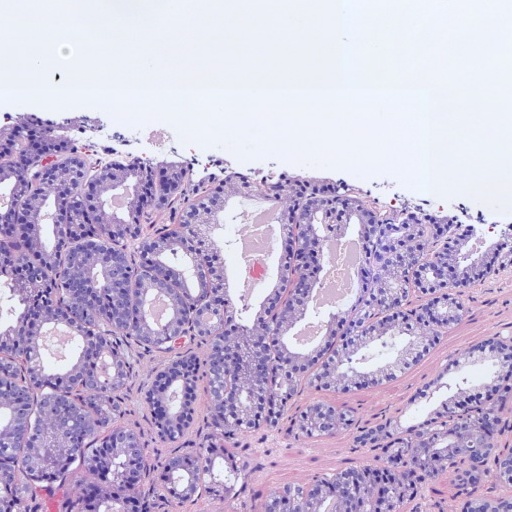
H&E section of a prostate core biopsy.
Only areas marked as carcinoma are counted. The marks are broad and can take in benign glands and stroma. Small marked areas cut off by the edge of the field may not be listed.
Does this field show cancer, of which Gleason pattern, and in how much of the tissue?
Yes: adenocarcinoma, Gleason pattern 3.
Pattern 3 in nearly all of the tissue.